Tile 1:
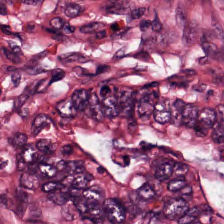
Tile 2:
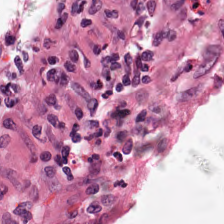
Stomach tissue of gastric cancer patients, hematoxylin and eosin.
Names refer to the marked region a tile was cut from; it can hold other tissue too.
Tile 1: tumor epithelium.
Tile 2: stroma.